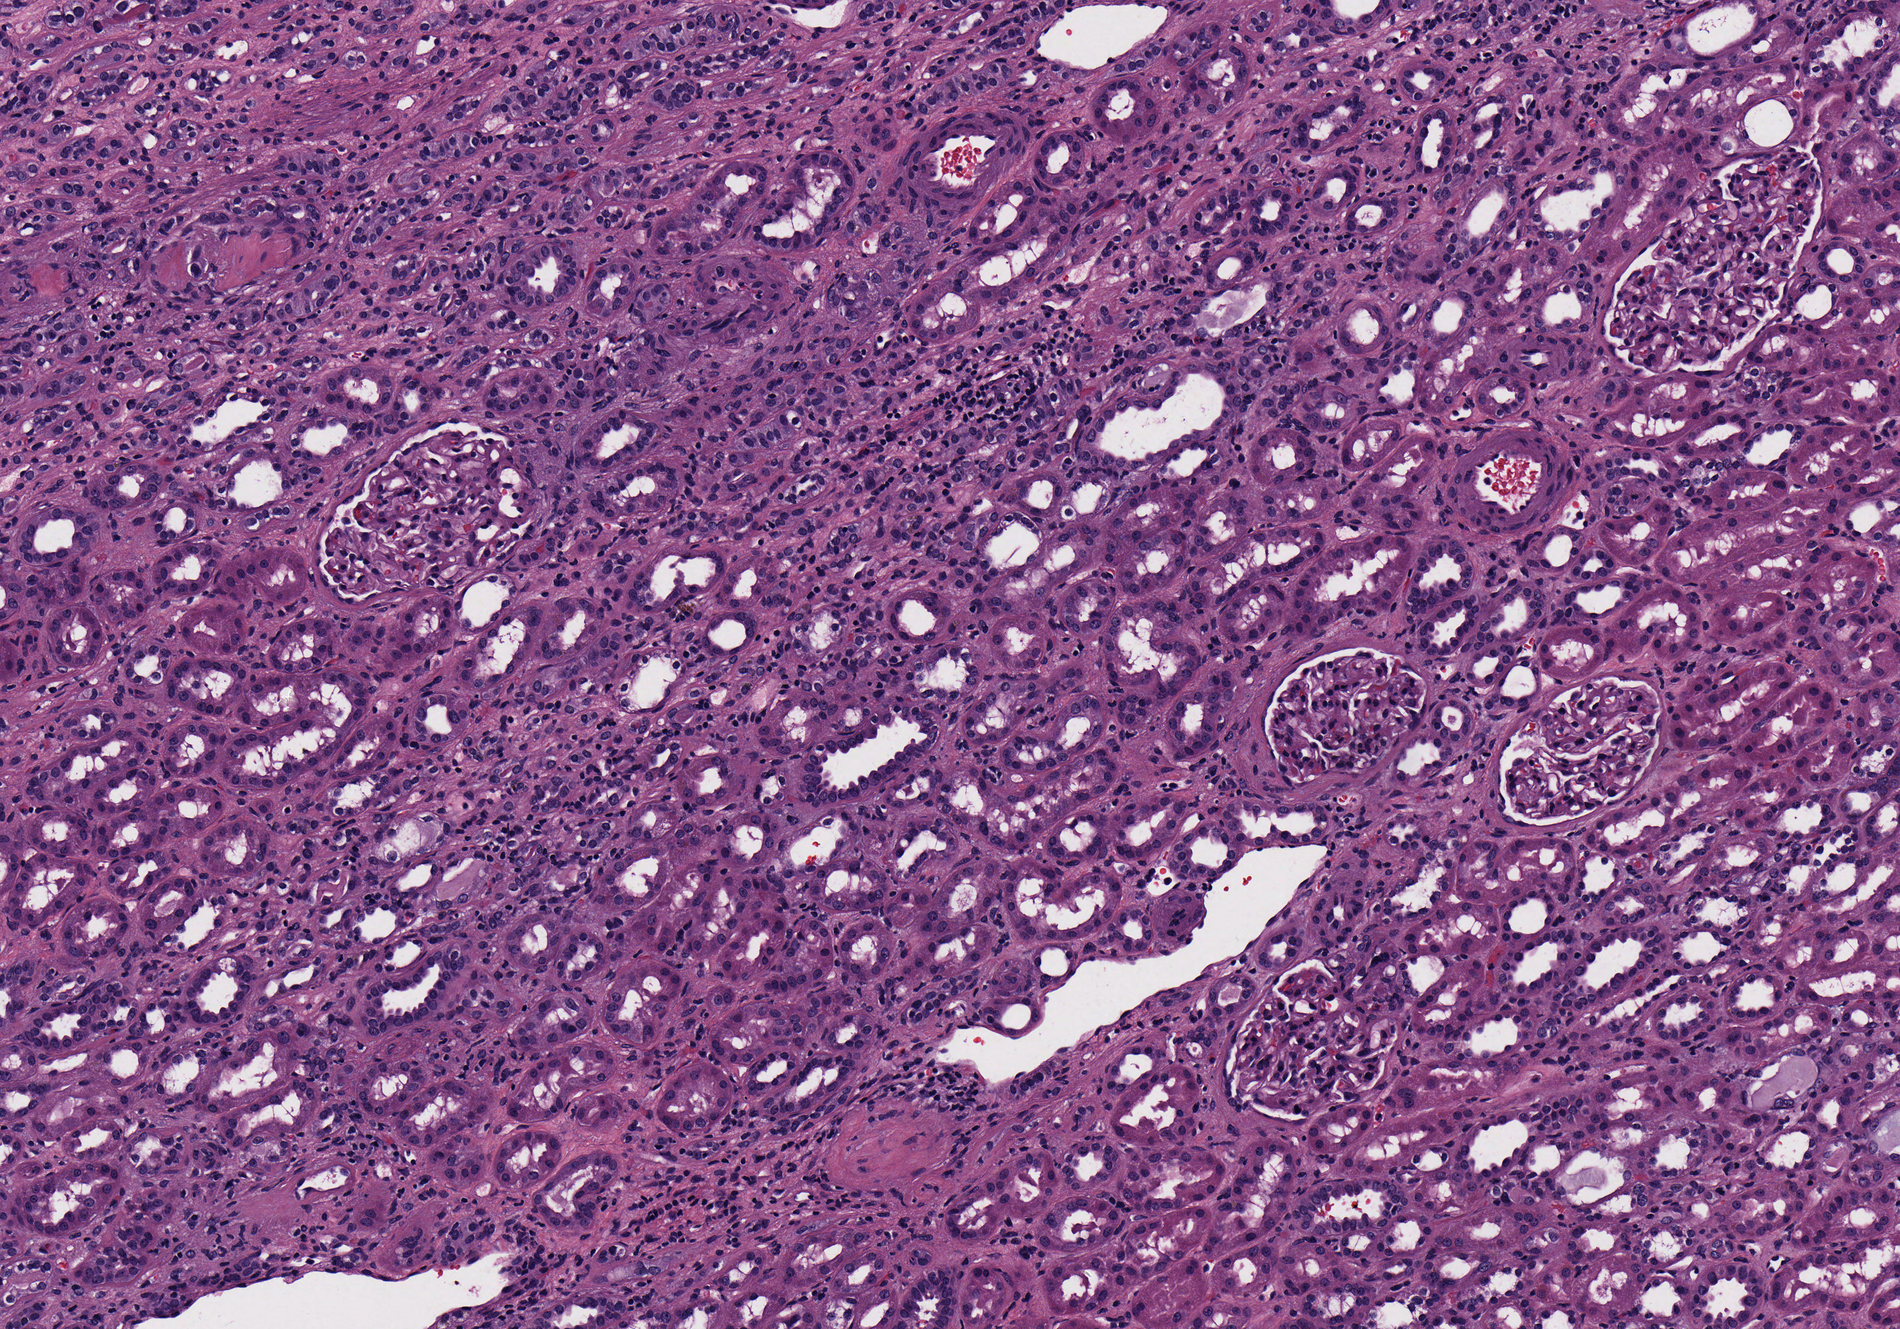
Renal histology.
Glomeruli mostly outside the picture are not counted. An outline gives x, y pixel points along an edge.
Normal glomerulus: 530,438 496,418 461,413 393,440 343,490 310,548 318,586 336,615 384,613 445,598 532,543 550,495 547,466
Normal glomerulus: 1351,964 1304,956 1245,1005 1230,1032 1220,1077 1234,1113 1265,1133 1308,1129 1359,1070 1373,1036 1373,998
Normal glomerulus: 1428,669 1403,649 1367,642 1328,646 1277,672 1258,700 1257,737 1267,765 1287,789 1301,791 1390,765 1433,705 1435,686
Normal glomerulus: 1669,700 1649,676 1613,668 1561,683 1505,736 1488,770 1496,817 1519,832 1560,832 1625,803 1656,774 1671,740
Normal glomerulus: 1824,149 1768,144 1725,157 1628,254 1603,293 1595,338 1624,374 1665,386 1711,384 1754,357 1782,321 1823,243 1829,196
5 glomeruli, none sclerosed.